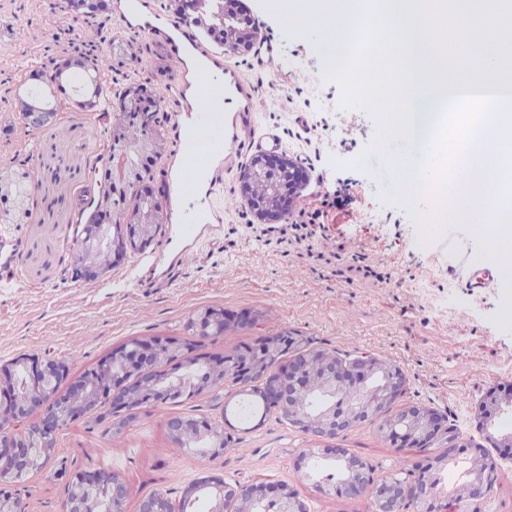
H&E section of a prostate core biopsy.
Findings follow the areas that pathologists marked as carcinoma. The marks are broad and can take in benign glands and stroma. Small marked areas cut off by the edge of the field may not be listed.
Prostatic adenocarcinoma, Gleason pattern 3 in about 65% of the tissue.